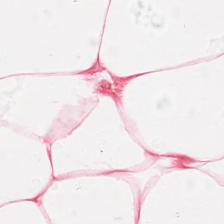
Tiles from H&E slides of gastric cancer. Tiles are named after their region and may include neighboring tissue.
Region of adipose tissue.
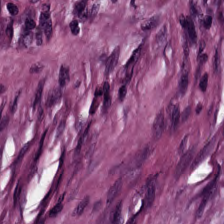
Region of stroma.
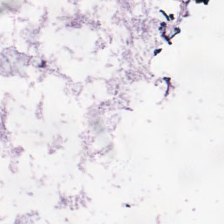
Region of mucin.
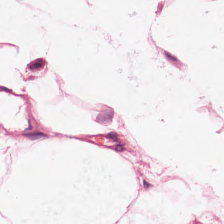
Region of adipose tissue.